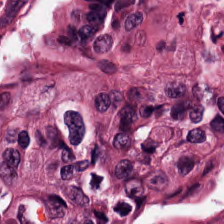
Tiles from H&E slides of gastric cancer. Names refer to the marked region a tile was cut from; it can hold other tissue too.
Region of tumor epithelium.